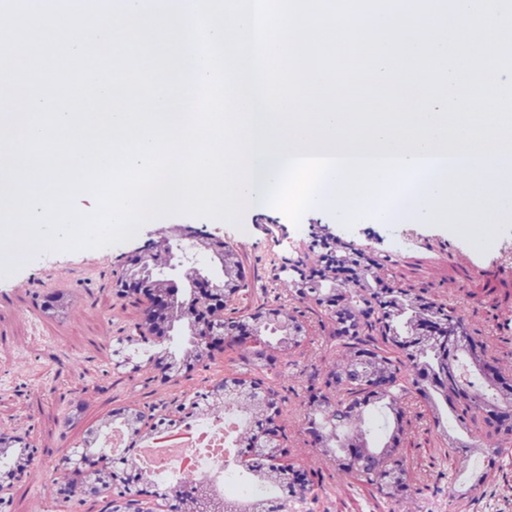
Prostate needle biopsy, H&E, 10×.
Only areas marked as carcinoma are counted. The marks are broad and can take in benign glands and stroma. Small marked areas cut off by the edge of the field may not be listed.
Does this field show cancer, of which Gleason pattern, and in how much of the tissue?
Yes: prostatic adenocarcinoma, Gleason pattern 4.
Pattern 4 in about 85% of the tissue.
Cribriform pattern: absent.